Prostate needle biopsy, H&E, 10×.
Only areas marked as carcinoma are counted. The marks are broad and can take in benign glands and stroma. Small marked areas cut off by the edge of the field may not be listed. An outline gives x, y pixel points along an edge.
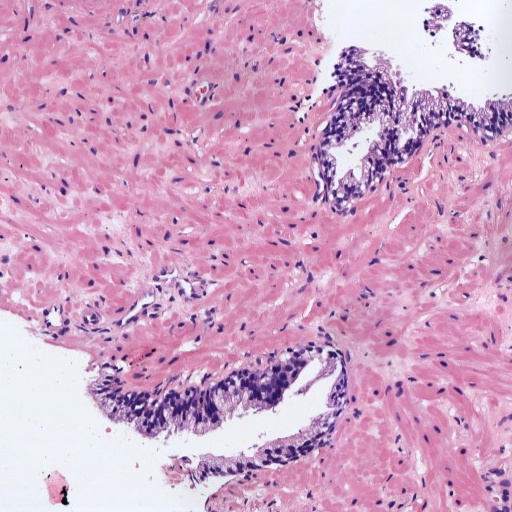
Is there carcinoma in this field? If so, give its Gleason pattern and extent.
No carcinoma. Benign prostate.